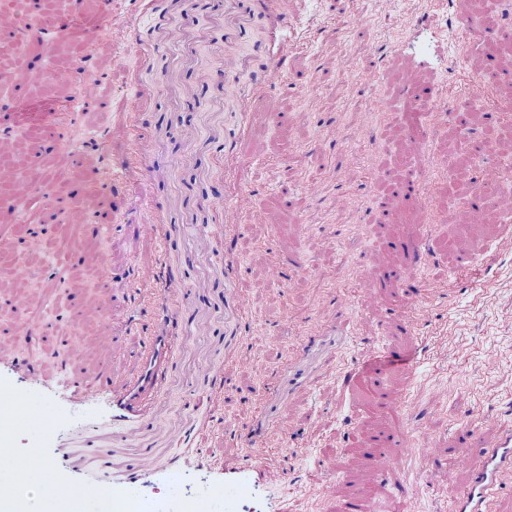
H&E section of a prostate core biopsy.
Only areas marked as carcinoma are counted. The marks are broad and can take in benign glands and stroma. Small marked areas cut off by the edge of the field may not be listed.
Benign prostatic tissue; no carcinoma.